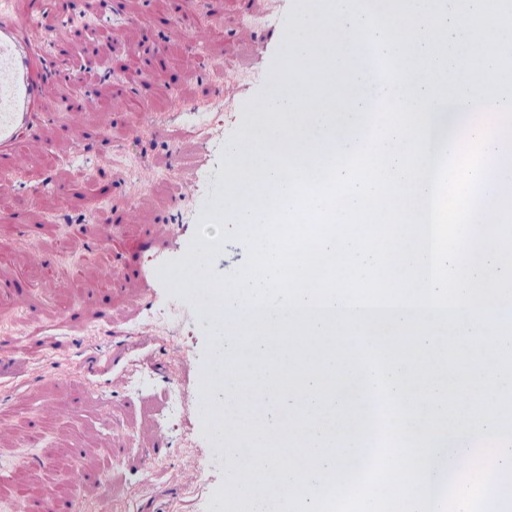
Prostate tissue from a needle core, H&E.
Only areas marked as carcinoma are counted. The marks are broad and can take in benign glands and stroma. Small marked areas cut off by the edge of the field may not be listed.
Benign prostatic tissue; no carcinoma.